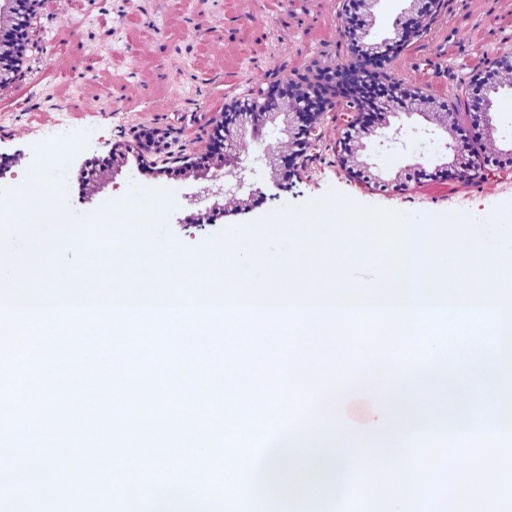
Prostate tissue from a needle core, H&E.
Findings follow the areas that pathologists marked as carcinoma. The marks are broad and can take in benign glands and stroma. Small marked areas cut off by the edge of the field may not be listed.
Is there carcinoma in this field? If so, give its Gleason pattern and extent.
Benign prostatic tissue; no carcinoma.